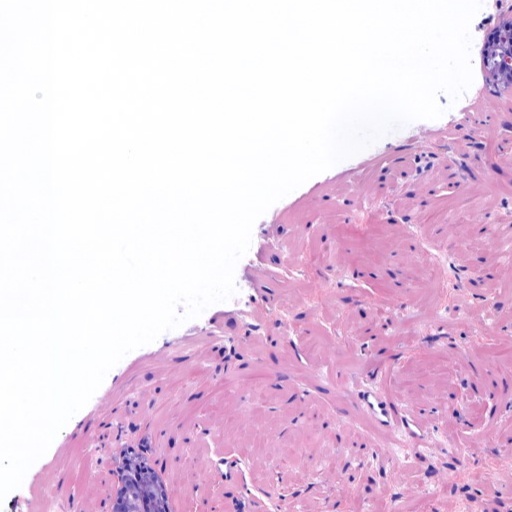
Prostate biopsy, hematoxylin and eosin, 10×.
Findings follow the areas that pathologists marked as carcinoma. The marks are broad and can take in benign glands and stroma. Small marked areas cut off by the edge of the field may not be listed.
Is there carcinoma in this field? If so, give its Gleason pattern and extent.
Yes: prostatic adenocarcinoma, Gleason pattern 4.
Pattern 4 in under 5% of the tissue.
Cribriform pattern: absent.